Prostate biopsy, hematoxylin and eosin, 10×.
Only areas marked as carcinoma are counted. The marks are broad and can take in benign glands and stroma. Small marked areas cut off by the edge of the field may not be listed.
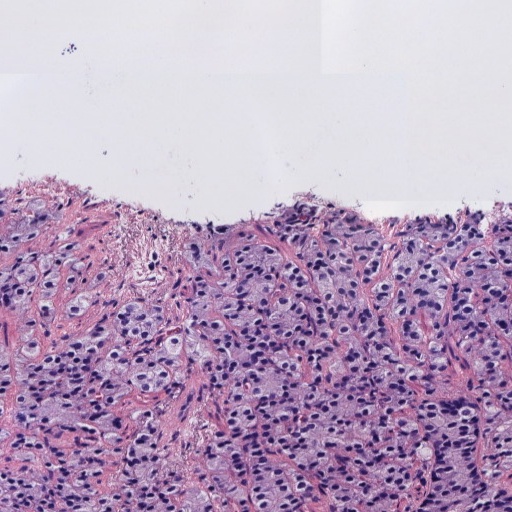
Diagnosis: adenocarcinoma of the prostate
Gleason pattern 5: nearly all of the tissue